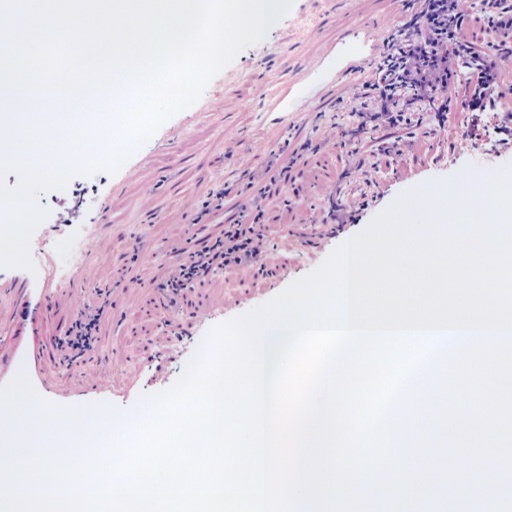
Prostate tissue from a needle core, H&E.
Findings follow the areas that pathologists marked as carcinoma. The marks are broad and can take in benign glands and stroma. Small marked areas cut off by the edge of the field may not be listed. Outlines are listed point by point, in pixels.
Diagnosis: adenocarcinoma of the prostate
Gleason pattern 5: about 10% of the tissue
Pattern 5:
511,0 439,0 427,6 423,10 422,28 425,36 420,42 407,45 402,50 403,70 400,88 406,93 397,96 382,87 378,95 382,116 389,117 401,105 407,109 416,109 435,101 436,103 437,99 433,95 442,88 448,92 454,85 453,58 462,67 474,69 474,86 477,94 471,108 476,108 498,85 500,67 498,63 489,60 479,49 464,41 464,24 467,16 463,11 482,1 485,2 484,7 489,11 503,11 500,20 492,27 495,35 502,35 504,42 491,46 491,50 503,62 508,63 511,61 511,46 507,44 506,38 511,33